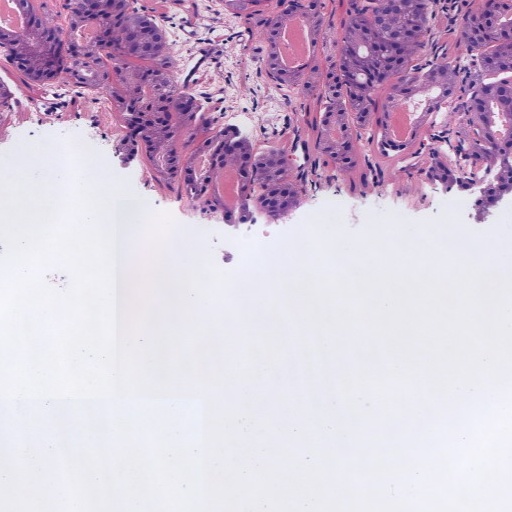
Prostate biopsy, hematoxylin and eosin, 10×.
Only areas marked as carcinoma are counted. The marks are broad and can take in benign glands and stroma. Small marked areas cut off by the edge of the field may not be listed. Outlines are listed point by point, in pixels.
Prostatic adenocarcinoma, Gleason pattern 3 in about 85% of the tissue.
Pattern 3:
0,0 0,146 85,124 261,191 511,151 511,0